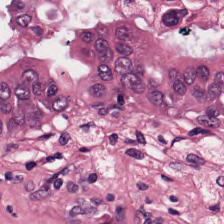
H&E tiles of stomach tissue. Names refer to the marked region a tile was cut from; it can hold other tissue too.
Region of tumor epithelium.
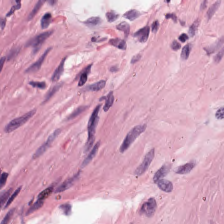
Region of muscle.
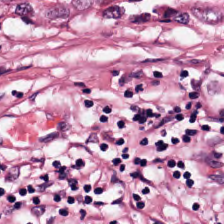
Region of lymphocyte aggregate.
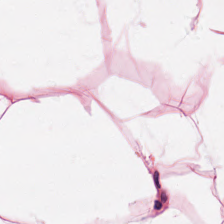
Region of adipose tissue.